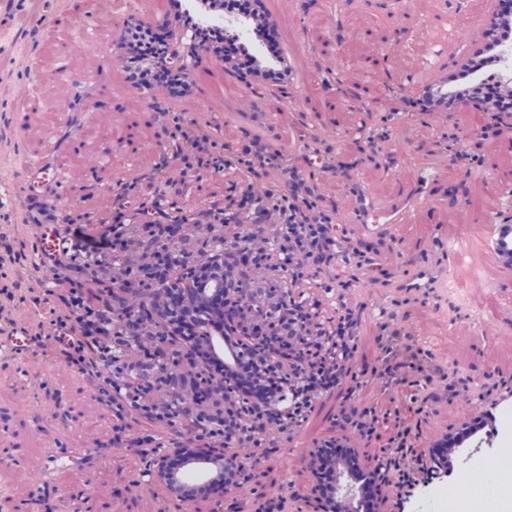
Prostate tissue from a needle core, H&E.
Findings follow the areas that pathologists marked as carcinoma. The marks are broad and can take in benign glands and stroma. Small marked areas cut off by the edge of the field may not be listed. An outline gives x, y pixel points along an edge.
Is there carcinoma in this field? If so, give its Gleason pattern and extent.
No carcinoma. Benign prostate.